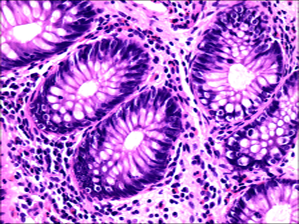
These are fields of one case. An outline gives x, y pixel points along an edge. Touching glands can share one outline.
H&E section of a colorectal biopsy at high power.
Crypts in the picture above:
0,70 42,60 70,45 90,27 94,11 89,1 0,0
102,39 55,70 31,114 41,128 61,133 98,120 74,156 75,175 86,192 116,199 163,177 172,139 183,129 168,89 133,93 147,68 139,43
254,15 221,15 203,38 195,58 193,88 211,117 219,121 255,109 282,73 279,45 270,40 269,28
298,71 259,118 229,139 225,146 231,164 251,170 272,165 285,154 298,130
298,180 274,179 250,188 226,215 225,223 298,223
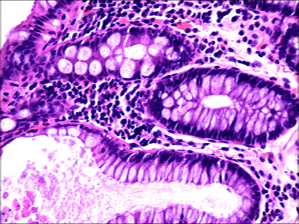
Crypts in the picture above:
68,104 59,99 54,99 49,102 42,100 33,102 27,108 16,114 0,117 0,134 14,130 27,121 40,120 50,116 60,118 66,111
0,143 1,223 251,223 259,203 230,160 132,150 88,122
199,50 195,42 180,35 125,27 79,37 60,47 51,64 50,78 96,81 109,77 152,77 185,65
145,103 149,114 168,128 242,144 275,138 298,116 298,97 233,69 199,68 168,75 157,82
Findings: benign colorectal glands without dysplasia.